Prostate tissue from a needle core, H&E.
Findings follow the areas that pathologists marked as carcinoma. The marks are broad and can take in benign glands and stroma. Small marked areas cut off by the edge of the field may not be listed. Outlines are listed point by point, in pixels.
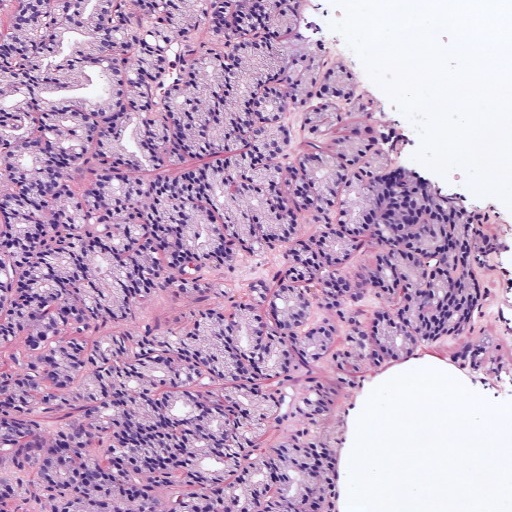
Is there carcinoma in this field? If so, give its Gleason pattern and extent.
Yes: adenocarcinoma, Gleason pattern 4.
Pattern 4 in nearly all of the tissue.
Pattern 4:
0,0 0,511 342,511 367,384 437,361 511,387 511,217 404,163 417,142 325,34 338,8